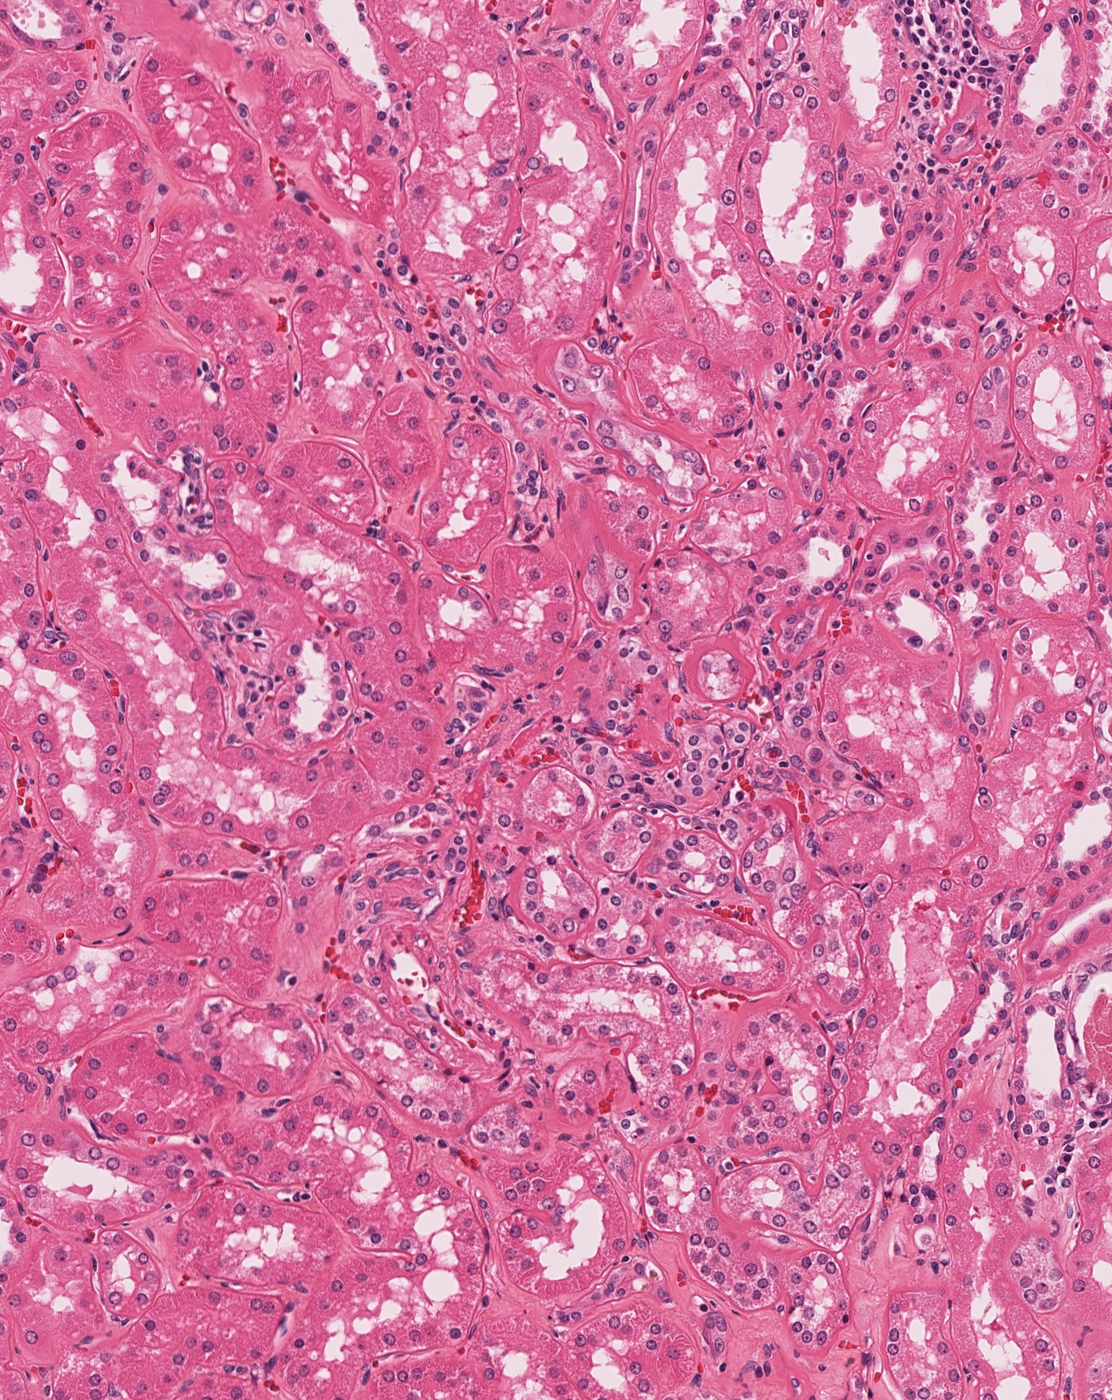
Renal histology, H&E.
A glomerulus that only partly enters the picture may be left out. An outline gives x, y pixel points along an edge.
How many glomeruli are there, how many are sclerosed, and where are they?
This field holds no glomerulus.